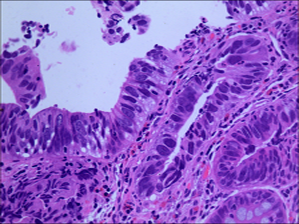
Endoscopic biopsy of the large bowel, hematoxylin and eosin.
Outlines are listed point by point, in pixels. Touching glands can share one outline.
The findings are those of colorectal adenocarcinoma.
Tumor:
(168, 51) (157, 45) (131, 63) (119, 99) (110, 112) (72, 113) (55, 105) (31, 118) (25, 110) (44, 97) (38, 59) (27, 46) (0, 55) (0, 75) (13, 89) (16, 102) (0, 104) (0, 157) (18, 159) (61, 153) (62, 147) (69, 143) (81, 153) (94, 156) (113, 154) (126, 147) (161, 99) (164, 83) (173, 70)
(263, 39) (251, 34) (239, 36) (219, 53) (209, 69) (184, 86) (175, 112) (159, 129) (148, 155) (135, 171) (139, 196) (159, 193) (174, 182) (225, 112) (266, 77) (269, 56)
(298, 86) (258, 108) (225, 136) (213, 169) (220, 186) (238, 192) (207, 223) (288, 223) (282, 201) (264, 186) (298, 179)
(291, 20) (283, 28) (278, 45) (287, 58) (298, 60) (298, 20)